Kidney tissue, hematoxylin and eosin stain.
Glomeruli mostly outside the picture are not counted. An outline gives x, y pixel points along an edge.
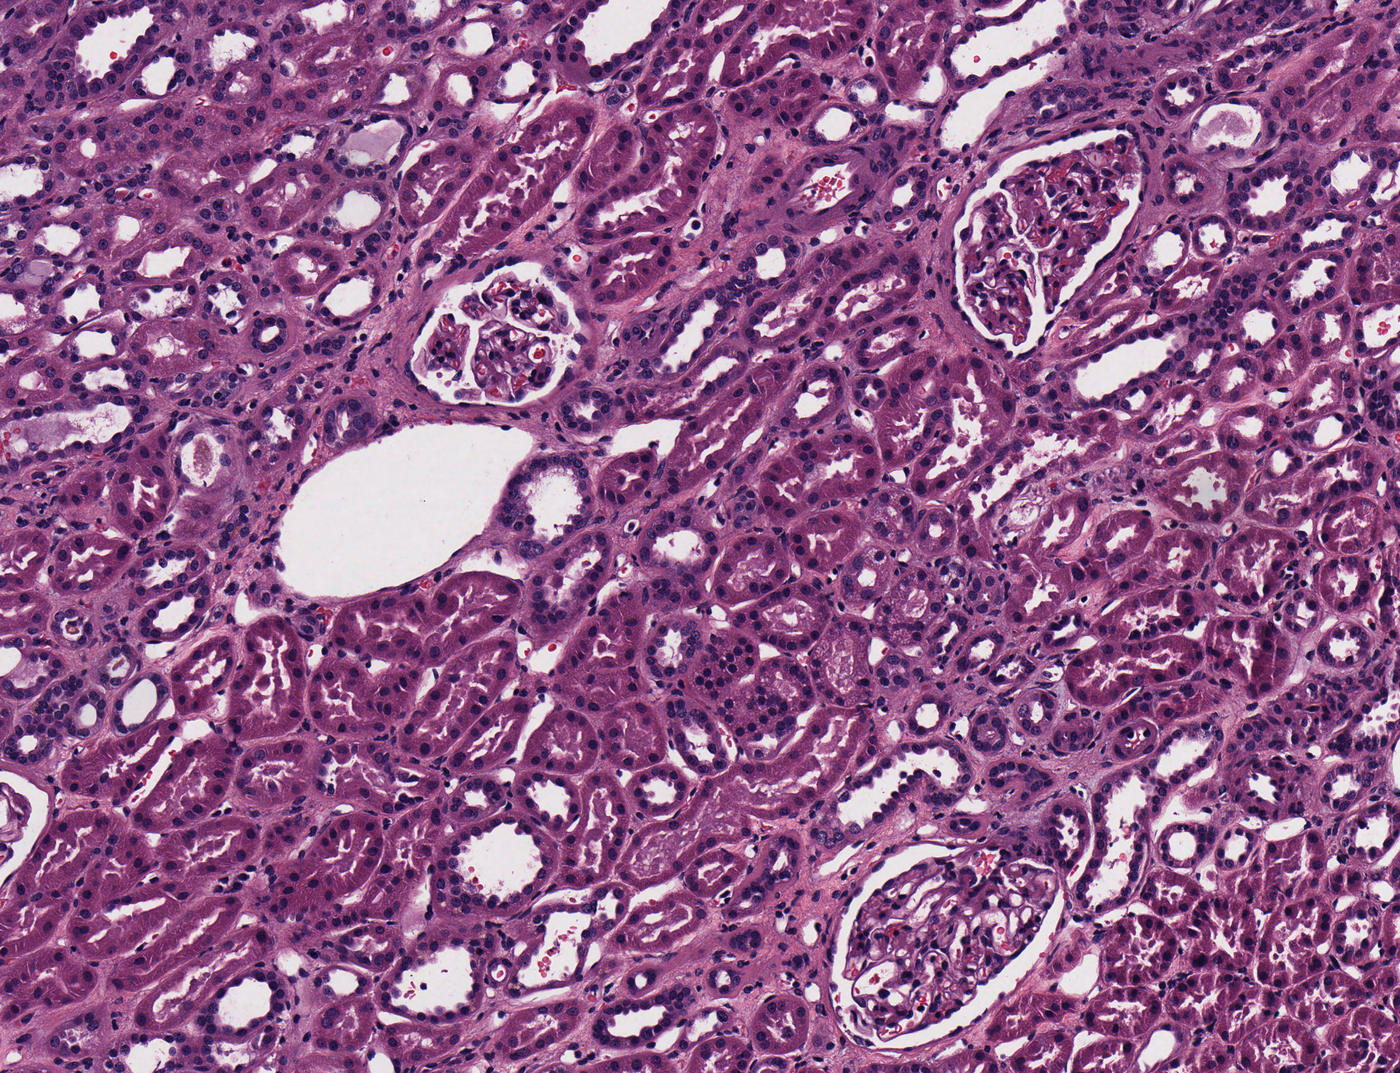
3 glomeruli, none sclerosed.
Normal:
- 590,296 560,266 522,253 445,280 414,309 394,344 394,388 440,411 514,415 555,407 586,375 594,340
- 1057,854 945,830 896,836 858,877 828,949 828,1000 848,1039 886,1064 932,1058 1006,1012 1066,940 1076,895
- 1138,111 1055,119 990,155 965,185 945,254 943,299 998,359 1028,371 1048,353 1146,218 1158,184 1160,141